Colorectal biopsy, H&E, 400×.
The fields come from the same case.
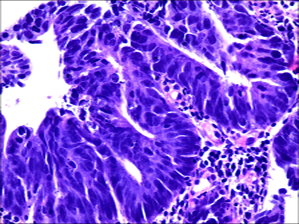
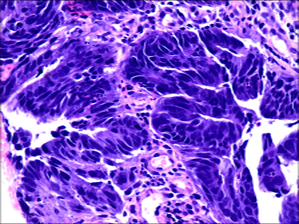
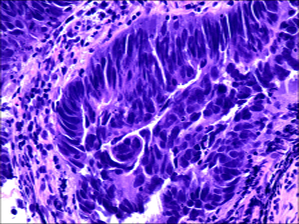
Impression: colorectal adenocarcinoma.